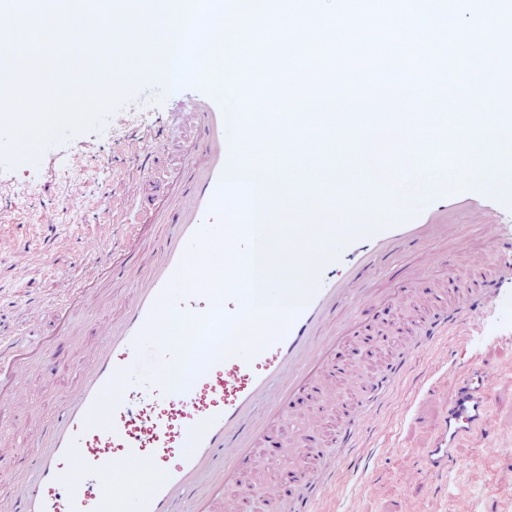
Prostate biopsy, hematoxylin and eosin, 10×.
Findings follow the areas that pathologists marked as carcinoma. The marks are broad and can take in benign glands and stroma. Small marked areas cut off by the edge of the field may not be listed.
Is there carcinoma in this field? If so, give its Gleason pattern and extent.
Benign prostatic tissue; no carcinoma.